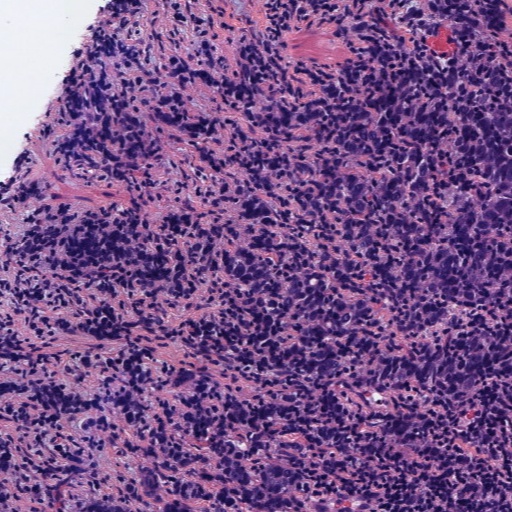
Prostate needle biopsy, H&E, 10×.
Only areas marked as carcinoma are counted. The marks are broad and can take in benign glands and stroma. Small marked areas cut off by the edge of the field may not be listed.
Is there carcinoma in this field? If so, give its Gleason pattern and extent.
Yes: adenocarcinoma of the prostate, Gleason pattern 5.
Pattern 5 in nearly all of the tissue.